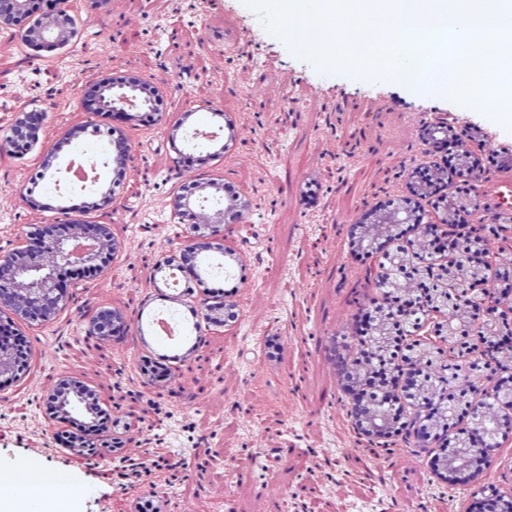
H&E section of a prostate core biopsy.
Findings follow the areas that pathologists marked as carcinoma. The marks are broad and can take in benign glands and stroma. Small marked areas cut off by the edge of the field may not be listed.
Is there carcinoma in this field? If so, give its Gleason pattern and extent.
Yes: adenocarcinoma, Gleason patterns 3 and 4.
Pattern 3 in about 30% and pattern 4 in about 10% of the tissue.